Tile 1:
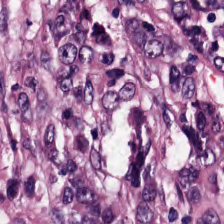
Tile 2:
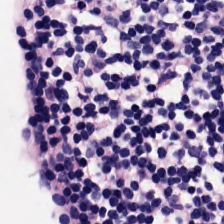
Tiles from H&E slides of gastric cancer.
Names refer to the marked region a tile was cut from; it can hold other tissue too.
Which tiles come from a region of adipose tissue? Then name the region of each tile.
None of them.
Tile 1: tumor epithelium.
Tile 2: lymphocyte aggregate.